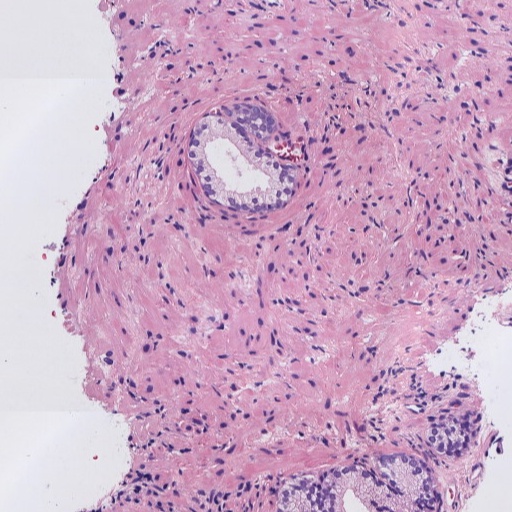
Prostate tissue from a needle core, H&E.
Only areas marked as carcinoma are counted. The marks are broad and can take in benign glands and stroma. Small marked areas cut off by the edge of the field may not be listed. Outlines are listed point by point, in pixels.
Benign prostatic tissue; no carcinoma.